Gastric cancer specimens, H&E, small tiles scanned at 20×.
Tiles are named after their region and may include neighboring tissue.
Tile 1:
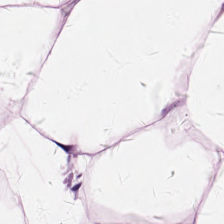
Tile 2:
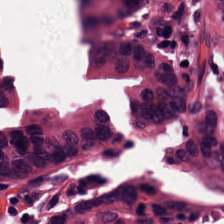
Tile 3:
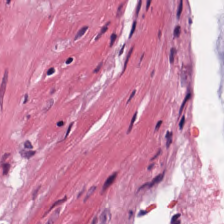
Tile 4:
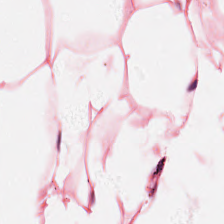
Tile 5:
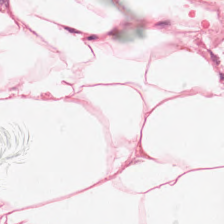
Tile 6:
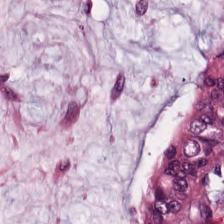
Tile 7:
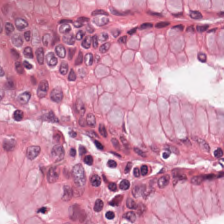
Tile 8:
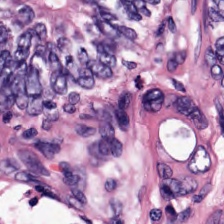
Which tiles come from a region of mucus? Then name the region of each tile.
Tile 6.
Tile 1: adipose tissue.
Tile 2: tumor epithelium.
Tile 3: muscle.
Tile 4: adipose tissue.
Tile 5: adipose tissue.
Tile 6: mucus.
Tile 7: normal mucosa.
Tile 8: tumor epithelium.